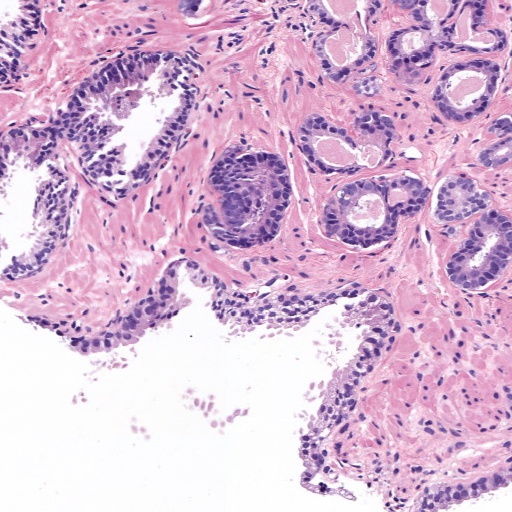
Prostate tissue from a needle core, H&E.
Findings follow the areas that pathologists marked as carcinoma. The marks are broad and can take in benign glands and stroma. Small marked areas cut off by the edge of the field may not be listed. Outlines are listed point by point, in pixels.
Diagnosis: adenocarcinoma of the prostate
Gleason pattern 3: about 15% of the tissue
Pattern 3:
(267, 0) (279, 11) (309, 6) (315, 56) (348, 95) (375, 59) (389, 75) (390, 90) (345, 131) (315, 102) (299, 112) (296, 140) (304, 159) (338, 182) (394, 166) (395, 143) (425, 118) (441, 113) (470, 123) (511, 81) (511, 40) (497, 23) (484, 21) (494, 0)
(511, 136) (495, 140) (478, 154) (480, 165) (497, 176) (500, 199) (473, 220) (463, 243) (447, 256) (443, 275) (456, 296) (481, 296) (511, 268)